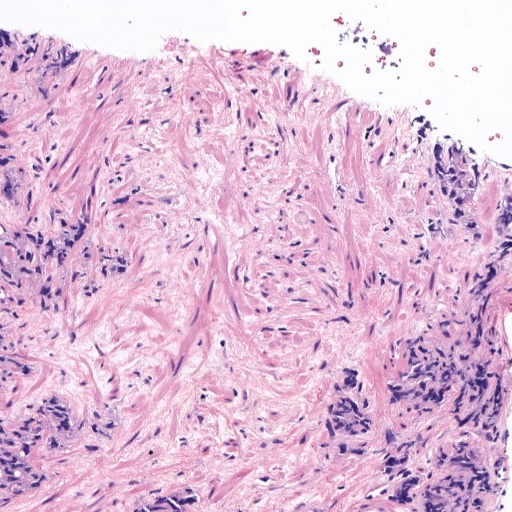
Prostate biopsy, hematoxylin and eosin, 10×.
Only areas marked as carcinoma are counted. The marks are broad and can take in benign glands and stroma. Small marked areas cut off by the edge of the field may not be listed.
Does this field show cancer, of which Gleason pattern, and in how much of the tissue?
Yes: adenocarcinoma of the prostate, Gleason pattern 5.
Pattern 5 in about 10% of the tissue.